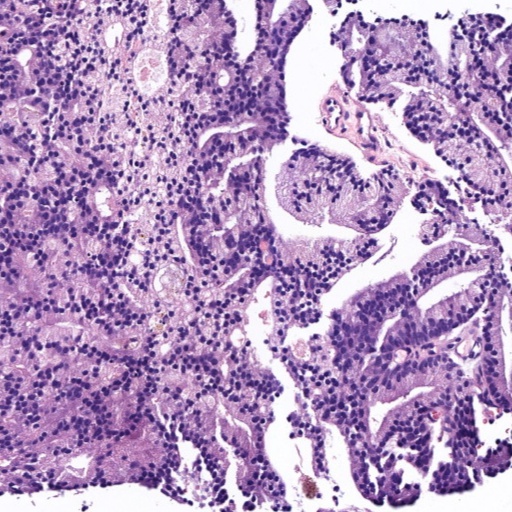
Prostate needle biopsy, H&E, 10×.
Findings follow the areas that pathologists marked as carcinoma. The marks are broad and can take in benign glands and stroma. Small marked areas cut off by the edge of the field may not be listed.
Prostatic adenocarcinoma, Gleason pattern 4 in about 35% of the tissue.
There is a cribriform component.